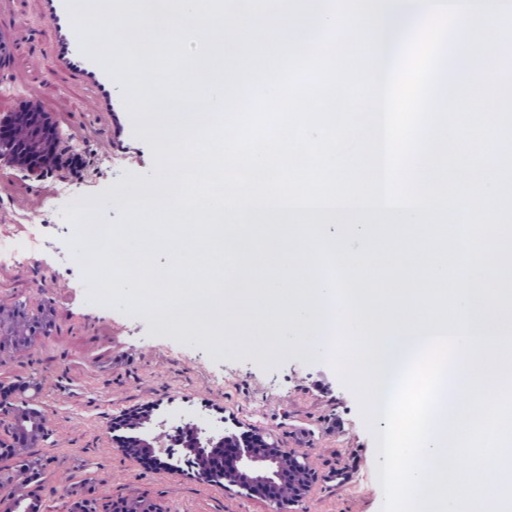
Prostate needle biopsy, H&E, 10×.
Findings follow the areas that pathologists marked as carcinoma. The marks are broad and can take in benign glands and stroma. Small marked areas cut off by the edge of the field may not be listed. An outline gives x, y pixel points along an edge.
Prostatic adenocarcinoma, Gleason pattern 4 in about 45% of the tissue.
Pattern 4:
0,270 0,511 303,511 314,500 310,458 216,396 178,394 115,418 125,488 106,458 62,445 38,423 45,383 24,355 27,286
0,32 0,137 21,179 55,188 82,188 95,183 100,171 52,121 30,85 28,62